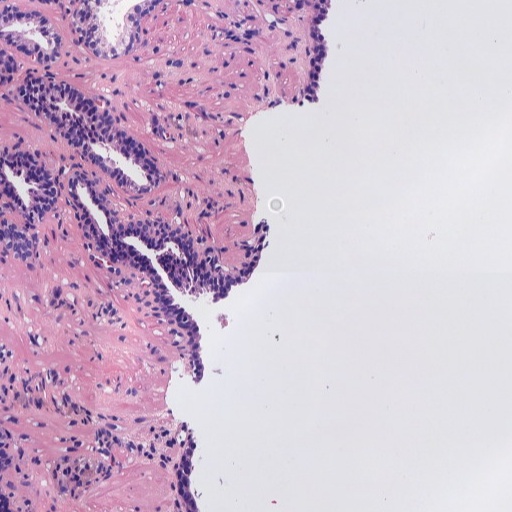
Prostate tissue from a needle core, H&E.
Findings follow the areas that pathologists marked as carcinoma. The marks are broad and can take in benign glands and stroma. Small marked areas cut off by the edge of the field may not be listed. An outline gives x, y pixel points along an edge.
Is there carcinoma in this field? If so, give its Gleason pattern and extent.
No carcinoma. Benign prostate.